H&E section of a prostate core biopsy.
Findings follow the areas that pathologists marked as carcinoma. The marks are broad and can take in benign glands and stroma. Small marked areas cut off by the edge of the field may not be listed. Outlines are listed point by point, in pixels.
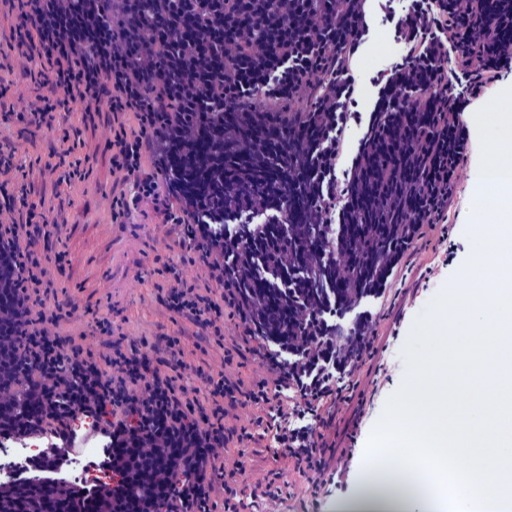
Adenocarcinoma, Gleason pattern 5 in about 5% of the tissue.
Pattern 5:
299,0 199,3 163,40 146,68 143,98 149,115 165,125 189,121 269,74 291,45